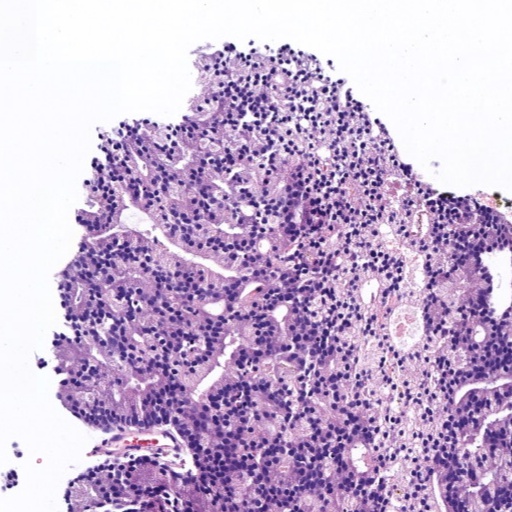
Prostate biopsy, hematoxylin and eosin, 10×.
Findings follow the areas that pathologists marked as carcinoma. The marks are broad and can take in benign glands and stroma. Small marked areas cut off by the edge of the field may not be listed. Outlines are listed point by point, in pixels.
Adenocarcinoma, Gleason pattern 4 in about 75% of the tissue.
There is a cribriform component.
Pattern 4:
282,67 108,170 72,276 78,393 193,441 179,511 408,511 432,460 434,214 345,95